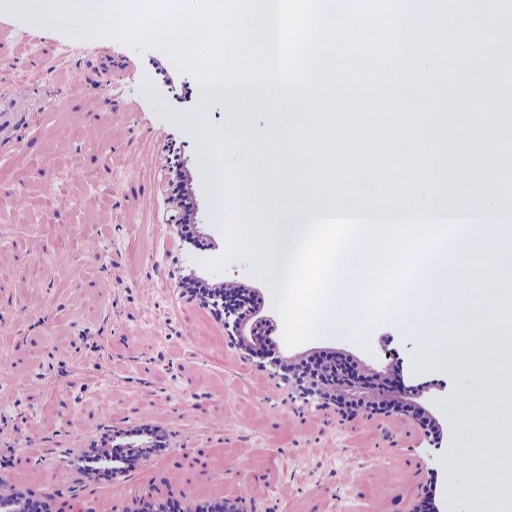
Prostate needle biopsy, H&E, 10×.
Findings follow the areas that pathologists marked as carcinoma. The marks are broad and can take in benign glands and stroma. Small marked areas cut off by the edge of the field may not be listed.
Benign prostatic tissue; no carcinoma.